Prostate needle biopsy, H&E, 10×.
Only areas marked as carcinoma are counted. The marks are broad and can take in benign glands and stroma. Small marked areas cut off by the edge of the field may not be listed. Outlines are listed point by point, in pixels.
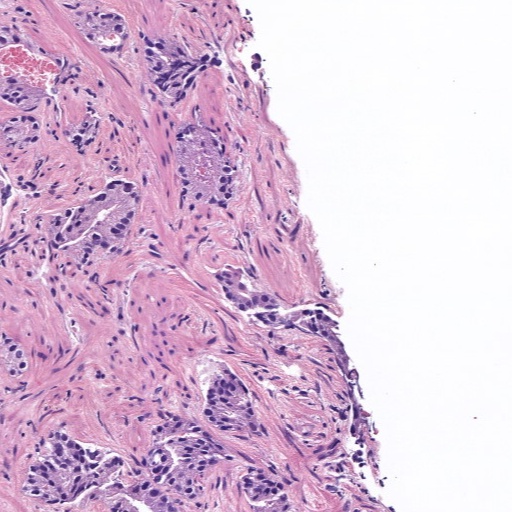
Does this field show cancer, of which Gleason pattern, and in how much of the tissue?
Yes: adenocarcinoma of the prostate, Gleason pattern 4.
Pattern 4 in about 20% of the tissue.
Cribriform pattern: absent.
Pattern 4:
312,476 287,391 247,353 217,349 200,362 192,409 141,428 133,444 56,419 16,458 26,511 309,511